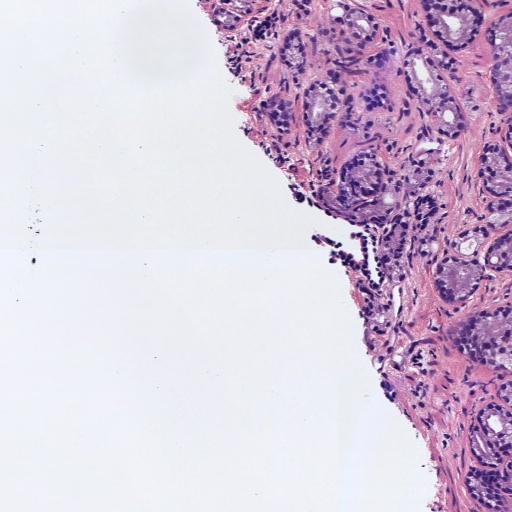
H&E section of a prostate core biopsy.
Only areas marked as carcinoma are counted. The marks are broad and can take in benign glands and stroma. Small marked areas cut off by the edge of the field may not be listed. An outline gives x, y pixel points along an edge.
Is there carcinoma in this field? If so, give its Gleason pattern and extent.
Yes: adenocarcinoma of the prostate, Gleason pattern 3.
Pattern 3 in under 5% of the tissue.
Pattern 3:
503,1 490,8 473,46 472,71 488,92 511,107 511,1